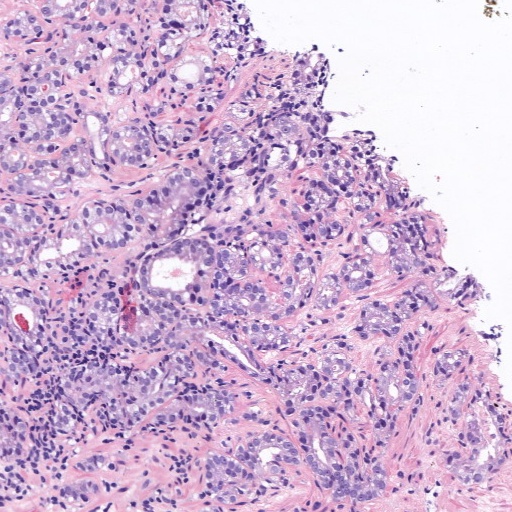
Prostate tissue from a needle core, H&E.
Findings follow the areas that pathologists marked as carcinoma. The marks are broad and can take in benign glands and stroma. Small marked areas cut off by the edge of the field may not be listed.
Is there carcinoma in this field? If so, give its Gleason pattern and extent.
Yes: adenocarcinoma, Gleason pattern 3.
Pattern 3 in about 20% of the tissue.